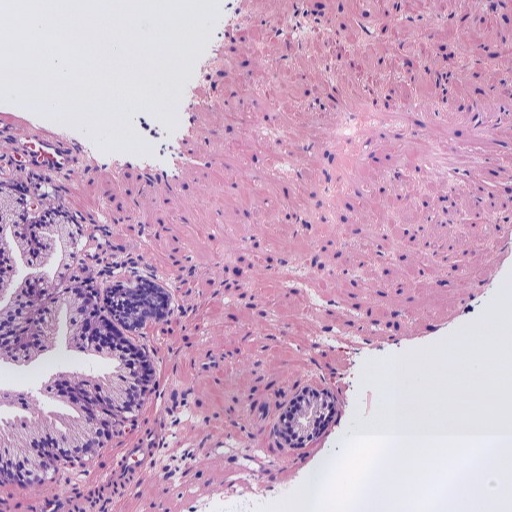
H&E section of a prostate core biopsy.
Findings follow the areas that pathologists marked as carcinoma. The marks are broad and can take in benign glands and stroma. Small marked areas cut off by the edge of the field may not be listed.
Benign prostatic tissue; no carcinoma.